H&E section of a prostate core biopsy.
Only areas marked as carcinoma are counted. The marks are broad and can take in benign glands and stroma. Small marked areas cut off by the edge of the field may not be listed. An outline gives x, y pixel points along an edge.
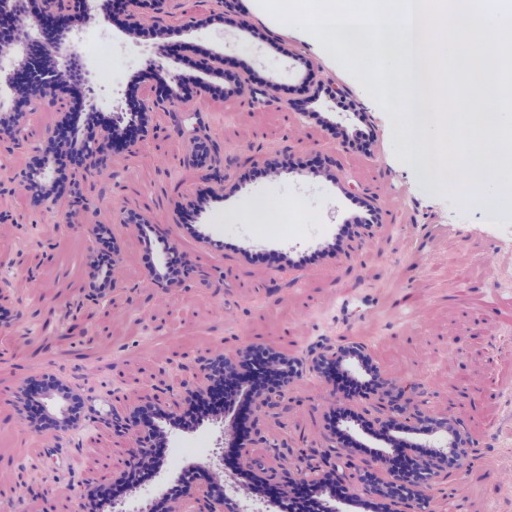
Benign prostatic tissue; no carcinoma.